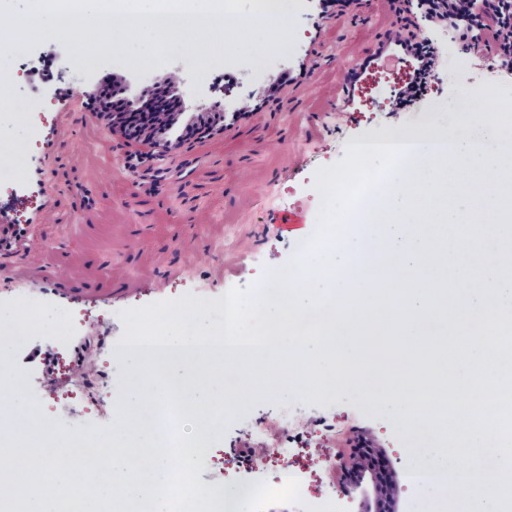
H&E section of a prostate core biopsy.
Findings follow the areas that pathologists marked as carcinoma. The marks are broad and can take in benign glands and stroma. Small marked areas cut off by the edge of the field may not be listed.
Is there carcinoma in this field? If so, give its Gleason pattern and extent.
Benign prostatic tissue; no carcinoma.